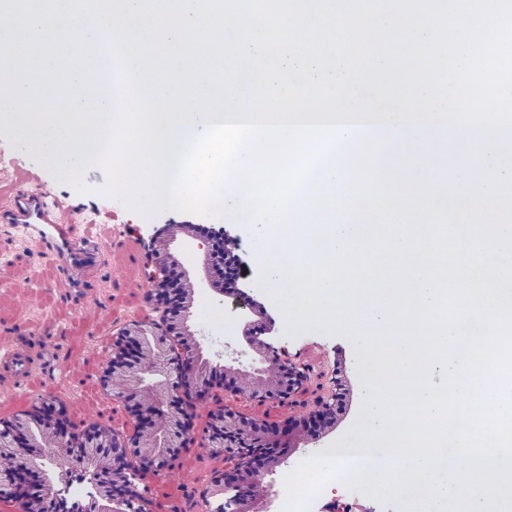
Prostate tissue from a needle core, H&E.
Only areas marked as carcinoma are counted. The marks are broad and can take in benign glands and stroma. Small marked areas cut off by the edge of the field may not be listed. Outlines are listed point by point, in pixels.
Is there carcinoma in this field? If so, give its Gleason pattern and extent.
Benign prostatic tissue; no carcinoma.